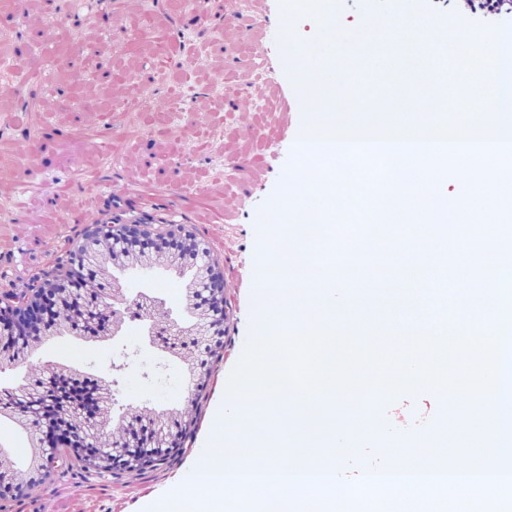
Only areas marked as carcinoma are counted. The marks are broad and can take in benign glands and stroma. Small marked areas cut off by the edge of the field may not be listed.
Prostate needle biopsy, H&E, 10×.
Benign prostatic tissue; no carcinoma.